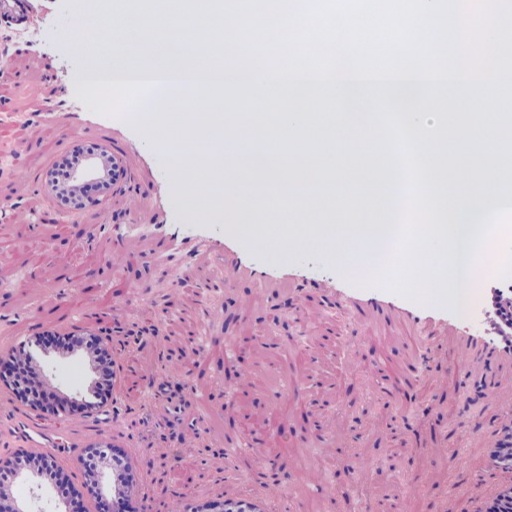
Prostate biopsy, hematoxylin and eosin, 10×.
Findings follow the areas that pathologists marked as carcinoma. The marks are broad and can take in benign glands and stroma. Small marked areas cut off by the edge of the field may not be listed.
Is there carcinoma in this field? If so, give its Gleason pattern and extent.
No carcinoma. Benign prostate.